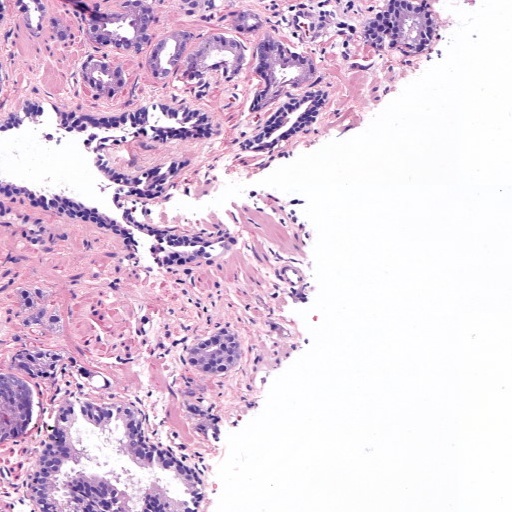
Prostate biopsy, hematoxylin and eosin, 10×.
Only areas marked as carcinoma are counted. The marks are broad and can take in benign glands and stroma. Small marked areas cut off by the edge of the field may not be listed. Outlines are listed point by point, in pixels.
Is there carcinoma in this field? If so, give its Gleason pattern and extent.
Yes: adenocarcinoma, Gleason pattern 3.
Pattern 3 in about 10% of the tissue.
Pattern 3:
(0, 365) (0, 440) (26, 428) (34, 416) (35, 391) (31, 380) (23, 371)
(82, 77) (96, 98) (124, 99) (122, 94) (143, 77) (162, 80) (181, 69) (192, 80) (220, 73) (224, 84) (256, 72) (259, 85) (249, 96) (247, 107) (250, 114) (255, 114) (316, 79) (324, 60) (315, 53) (293, 49) (274, 32) (264, 18) (265, 0) (243, 0) (221, 27) (199, 34) (184, 30) (164, 40) (153, 34) (160, 21) (156, 7) (136, 0) (107, 0) (88, 23) (90, 53) (82, 66)